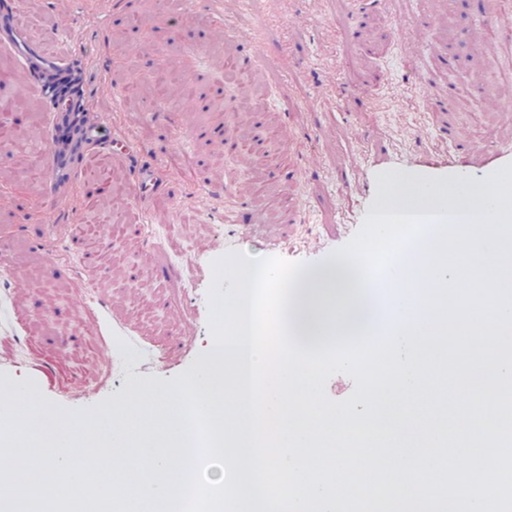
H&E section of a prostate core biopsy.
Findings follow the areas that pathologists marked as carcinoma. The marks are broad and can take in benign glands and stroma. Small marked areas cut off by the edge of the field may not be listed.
Benign prostatic tissue; no carcinoma.